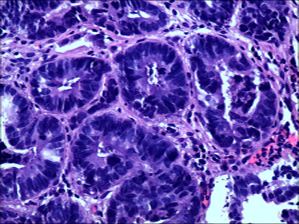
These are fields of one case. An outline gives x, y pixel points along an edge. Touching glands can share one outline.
Colorectal mucosa, biopsy, H&E.
Tumor epithelium in the picture above:
0,0 0,34 23,39 59,35 78,21 125,35 165,24 164,8 147,0
0,84 0,199 38,196 52,188 61,174 64,127
87,211 75,202 50,201 27,219 0,207 0,223 87,223
109,66 95,57 48,62 29,75 31,93 43,108 53,113 63,113 93,99 98,87 97,82 100,76 110,69
112,79 106,83 106,87 103,90 101,101 98,104 94,105 86,111 80,112 76,116 71,118 71,128 75,128 87,114 92,113 98,109 106,108 111,101 116,100 116,83
85,125 71,149 73,164 84,174 86,193 117,187 107,208 108,223 199,221 199,186 172,163 177,150 167,138 113,114
116,55 120,87 129,108 151,117 156,110 171,114 187,105 189,86 181,58 170,45 142,41
188,37 185,50 190,55 191,69 198,73 200,86 208,94 208,103 199,103 206,109 214,141 226,147 233,139 258,135 270,124 269,117 276,110 275,93 269,83 261,82 255,64 221,36
187,0 195,14 204,20 212,21 220,26 231,17 232,0
230,223 241,223 241,203 246,200 249,193 260,193 266,201 280,203 298,194 298,186 277,188 266,182 262,183 257,176 251,173 243,177 236,176 234,178 234,193 226,205 229,207
242,0 240,29 249,31 259,40 279,45 282,41 283,27 287,25 285,18 287,8 284,6 284,0
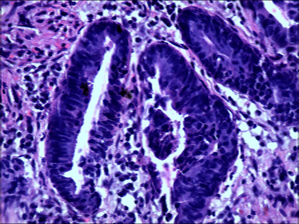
Tumor epithelium in the picture above:
109,18 92,22 78,41 48,114 46,163 51,181 63,198 88,214 100,204 93,187 99,176 97,161 112,143 110,131 123,112 120,78 128,67 128,32
158,41 142,52 137,70 142,80 158,70 159,84 170,96 173,108 187,115 183,128 185,147 177,158 171,203 177,210 174,223 202,223 209,214 209,201 217,195 219,184 236,159 239,130 229,119 225,101 208,91 193,64 172,46
150,108 148,116 150,124 145,128 144,132 149,146 158,158 163,159 175,150 177,146 176,140 171,133 171,122 167,116 160,110
179,9 176,27 214,83 246,94 298,130 298,59 262,55 218,16 193,6
241,0 243,7 257,14 266,36 280,47 298,43 298,0
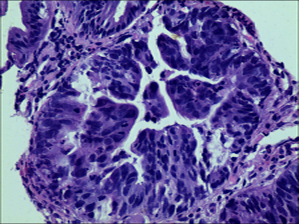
Tumor epithelium in the picture above:
50,0 21,1 20,9 25,29 22,30 17,27 11,28 8,33 7,42 8,57 19,68 23,66 33,51 38,48 43,41 49,22 53,16 53,8
253,23 227,6 164,13 156,39 127,38 71,71 30,119 30,158 50,193 165,216 209,195 270,91
69,16 81,30 106,37 125,28 144,10 148,0 70,0
298,158 290,160 270,184 251,188 246,198 231,199 218,223 298,223
Impression: adenocarcinoma.